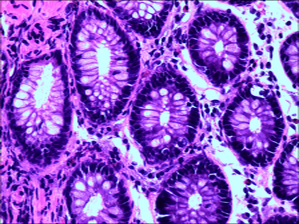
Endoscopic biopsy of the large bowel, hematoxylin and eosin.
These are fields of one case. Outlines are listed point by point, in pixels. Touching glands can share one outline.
Glands in the picture above:
59,50 24,61 15,68 11,82 14,110 7,115 12,137 21,154 40,166 58,157 71,133 66,66
83,162 63,191 69,211 68,223 127,223 131,211 123,182 118,182 114,170 99,159
90,6 75,17 70,61 84,116 96,126 114,120 138,75 139,49 111,17
106,0 120,18 126,19 131,24 132,29 140,33 144,40 159,33 166,15 172,7 172,0
179,75 152,74 131,111 130,130 150,164 175,158 179,148 194,137 198,102
219,167 206,158 193,166 185,165 163,181 155,209 166,215 158,218 158,223 226,223 231,196
207,12 193,22 187,47 193,63 218,86 244,69 247,36 233,15
242,84 223,116 228,145 247,164 271,164 283,128 274,93
292,140 276,162 273,189 278,197 289,201 298,211 298,140
295,32 282,45 281,59 285,73 298,85 298,32
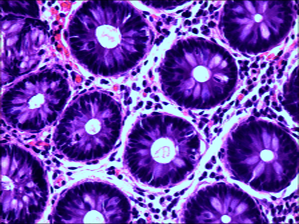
Glands in the picture above:
36,0 0,0 0,85 33,70 43,51 39,47 48,26 39,17
66,81 52,69 33,74 0,96 0,116 20,130 38,132 62,110 69,94
0,144 0,223 33,223 46,199 45,171 22,148
48,217 51,223 128,223 129,204 114,185 85,182 64,192
98,92 78,96 54,132 58,148 70,159 95,163 111,150 118,137 120,105
88,0 70,15 72,56 92,73 126,75 144,54 147,36 143,28 147,25 129,0
148,115 135,124 128,137 124,156 129,169 153,186 177,182 192,169 193,157 199,151 197,133 183,118
142,2 144,4 150,4 154,7 172,9 188,0 142,0
180,40 166,52 159,66 163,91 185,107 209,108 222,103 235,85 233,57 203,38
185,223 267,223 260,205 232,184 217,183 190,197
219,29 230,45 245,56 267,50 293,26 298,0 226,0
251,116 228,139 227,159 233,178 255,190 279,191 298,173 298,144 278,125
298,66 294,69 290,77 287,79 283,86 284,98 282,102 286,111 292,117 293,120 298,122
The tissue shows benign colorectal glands without dysplasia.